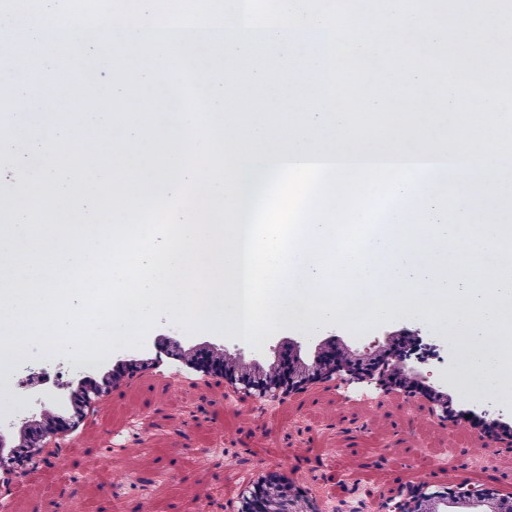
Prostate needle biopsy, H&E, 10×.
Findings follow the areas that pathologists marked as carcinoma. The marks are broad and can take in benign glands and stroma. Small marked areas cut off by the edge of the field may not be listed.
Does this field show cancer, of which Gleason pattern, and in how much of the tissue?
No carcinoma. Benign prostate.